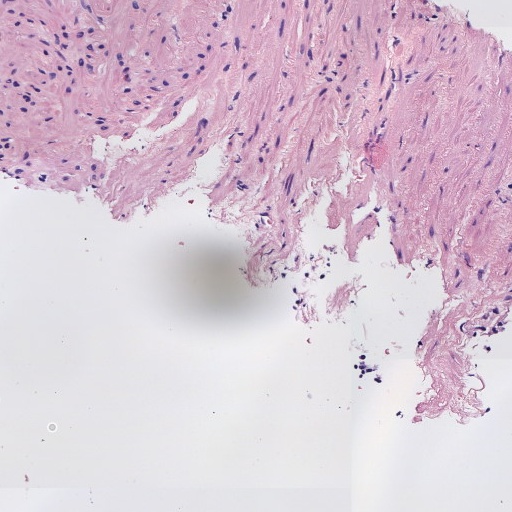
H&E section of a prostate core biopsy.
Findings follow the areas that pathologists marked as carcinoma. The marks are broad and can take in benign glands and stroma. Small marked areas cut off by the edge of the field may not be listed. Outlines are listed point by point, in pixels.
Benign prostatic tissue; no carcinoma.